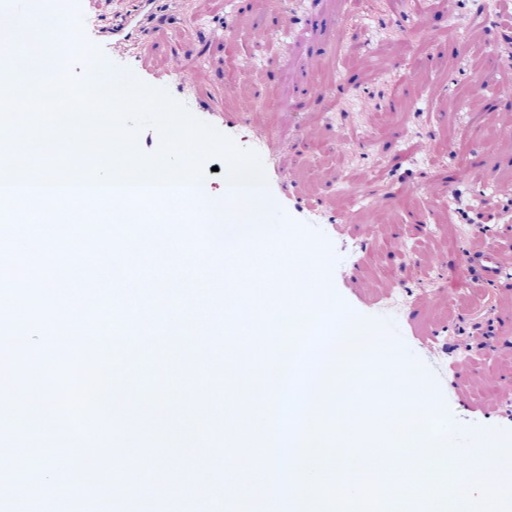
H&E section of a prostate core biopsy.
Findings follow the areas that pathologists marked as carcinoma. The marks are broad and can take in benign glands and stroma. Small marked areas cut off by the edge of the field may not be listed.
Benign prostatic tissue; no carcinoma.